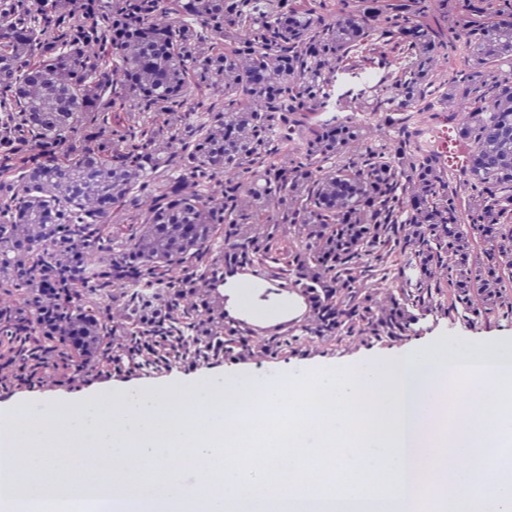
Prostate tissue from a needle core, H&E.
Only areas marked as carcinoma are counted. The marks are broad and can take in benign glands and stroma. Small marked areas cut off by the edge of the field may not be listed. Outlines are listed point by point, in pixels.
Diagnosis: adenocarcinoma
Gleason pattern 4: about 70% of the tissue
Gleason pattern 5: about 20% of the tissue
No cribriform glands.
Pattern 4:
0,387 231,347 213,276 284,275 409,160 458,2 0,0
Pattern 5:
511,0 475,0 475,46 440,128 440,162 315,242 316,261 297,270 297,306 315,332 431,306 511,306